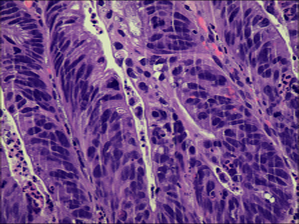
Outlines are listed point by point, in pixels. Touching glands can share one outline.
Colorectal mucosa, biopsy, H&E.
Glands:
0,0 0,86 6,109 34,172 49,192 59,223 95,223 94,203 70,161 63,125 54,118 50,96 36,73 43,51 39,24 20,0
0,147 0,223 47,223 36,202 10,174
47,0 55,71 107,223 298,223 298,79 256,0 96,0 115,61 145,105 154,210 121,83 83,25 85,0
275,0 274,16 287,28 293,52 298,57 298,0
This is high-grade dysplasia (intraepithelial neoplasia).